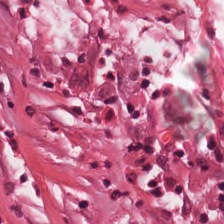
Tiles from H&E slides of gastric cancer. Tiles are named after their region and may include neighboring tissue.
Tissue class: stroma.
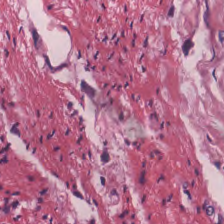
Tissue class: smooth muscle.
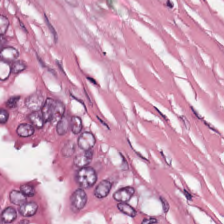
Tissue class: stroma.
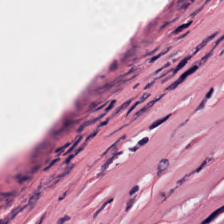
Tissue class: smooth muscle.
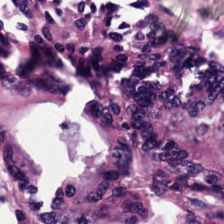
Tissue class: tumor epithelium.
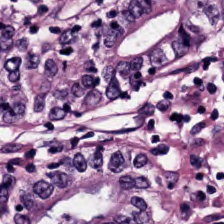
Tissue class: tumor epithelium.